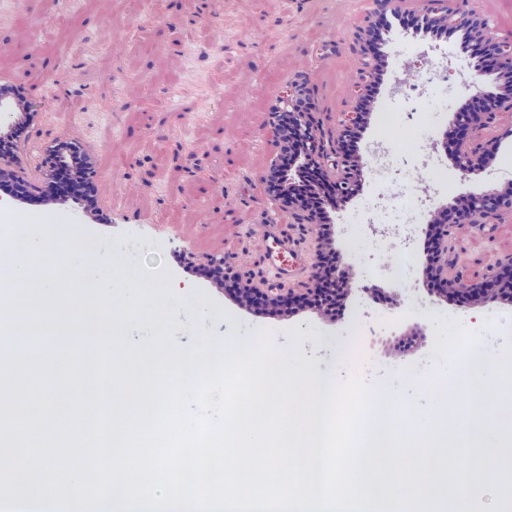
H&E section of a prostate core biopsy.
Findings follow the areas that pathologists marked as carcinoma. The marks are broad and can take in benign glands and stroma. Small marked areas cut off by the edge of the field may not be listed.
No carcinoma. Benign prostate.